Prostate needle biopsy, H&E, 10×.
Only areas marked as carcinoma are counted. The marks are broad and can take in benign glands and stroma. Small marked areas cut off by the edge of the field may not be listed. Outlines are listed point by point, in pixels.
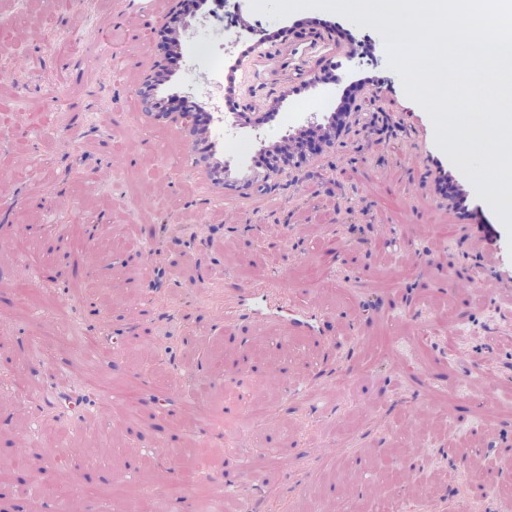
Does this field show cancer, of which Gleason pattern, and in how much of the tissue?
Benign prostatic tissue; no carcinoma.